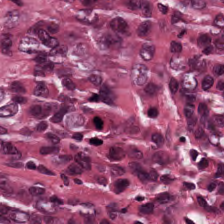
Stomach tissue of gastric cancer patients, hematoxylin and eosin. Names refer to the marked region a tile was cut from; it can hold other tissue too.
Tissue type: tumor epithelium.
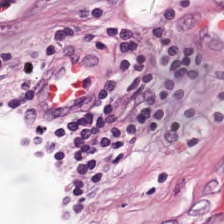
Tissue type: lymphocyte aggregate.
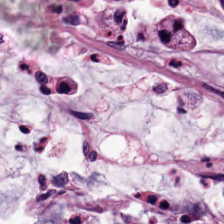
Tissue type: mucus.
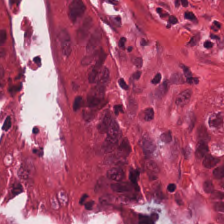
Tissue type: tumor epithelium.